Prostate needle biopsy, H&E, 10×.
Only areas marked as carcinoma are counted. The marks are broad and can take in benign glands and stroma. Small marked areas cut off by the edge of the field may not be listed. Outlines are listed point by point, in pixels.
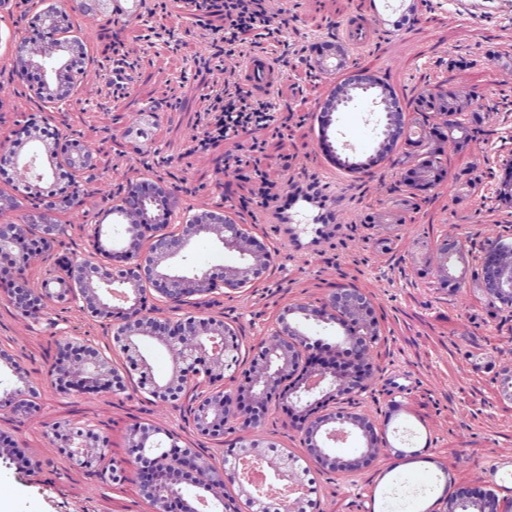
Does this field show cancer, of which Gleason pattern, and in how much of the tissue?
Yes: prostatic adenocarcinoma, Gleason pattern 3.
Pattern 3 in about 35% of the tissue.
Pattern 3:
(0, 0) (0, 223) (79, 218) (106, 184) (96, 144) (74, 119) (96, 71) (92, 47) (65, 0)
(127, 184) (72, 250) (74, 283) (98, 315) (98, 335) (53, 341) (53, 391) (92, 405) (138, 394) (173, 431) (215, 446) (236, 511) (321, 511) (330, 488) (376, 457) (375, 428) (343, 411) (340, 399) (380, 367) (386, 333) (377, 304) (277, 272) (259, 236) (159, 189)